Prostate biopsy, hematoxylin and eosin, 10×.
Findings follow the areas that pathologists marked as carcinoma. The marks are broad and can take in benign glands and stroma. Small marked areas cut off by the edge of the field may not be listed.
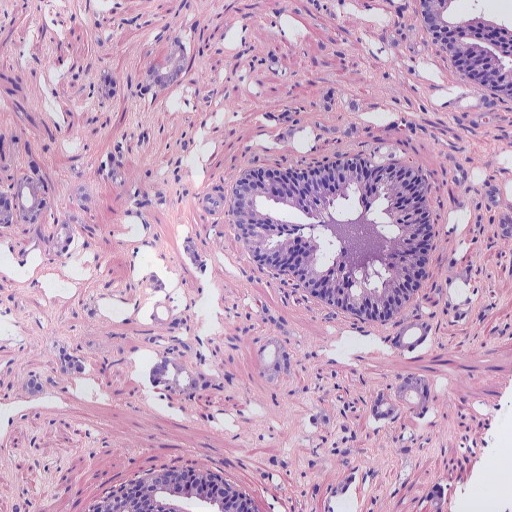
Diagnosis: adenocarcinoma of the prostate
Gleason pattern 3: about 20% of the tissue